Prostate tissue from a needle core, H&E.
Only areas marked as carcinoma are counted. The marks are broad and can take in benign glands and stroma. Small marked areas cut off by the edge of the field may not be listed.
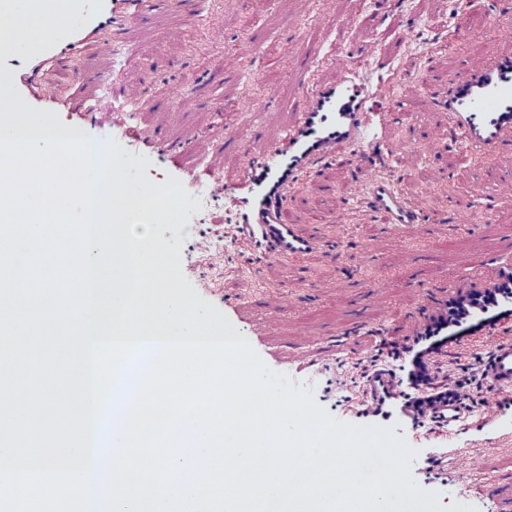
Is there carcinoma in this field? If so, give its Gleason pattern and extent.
Benign prostatic tissue; no carcinoma.